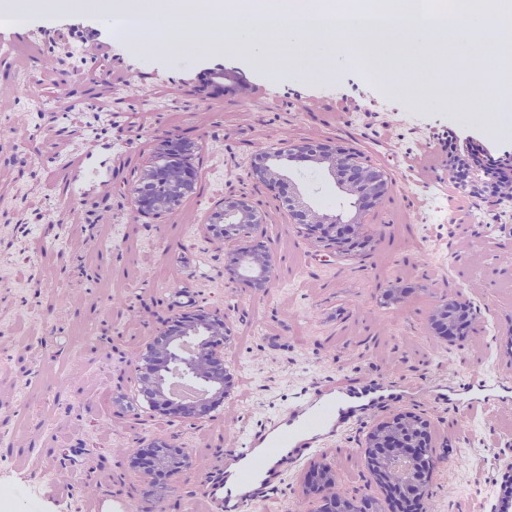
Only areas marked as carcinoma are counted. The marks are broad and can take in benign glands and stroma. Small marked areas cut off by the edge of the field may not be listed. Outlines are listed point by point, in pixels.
Prostate tissue from a needle core, H&E.
Diagnosis: adenocarcinoma of the prostate
Gleason pattern 3: about 40% of the tissue
Pattern 3:
(198, 72) (191, 87) (215, 105) (214, 122) (203, 135) (183, 131) (161, 156) (143, 159) (130, 188) (130, 215) (149, 234) (158, 230) (157, 224) (188, 209) (198, 230) (198, 245) (223, 257) (231, 285) (211, 302) (181, 305) (149, 334) (137, 363) (139, 403) (160, 427) (130, 460) (128, 511) (172, 511) (177, 483) (189, 476) (204, 491) (202, 500) (212, 511) (267, 511) (297, 481) (297, 511) (430, 511) (434, 492) (461, 458) (459, 439) (449, 432) (444, 411) (470, 374) (474, 333) (482, 329) (488, 315) (494, 315) (511, 337) (511, 304) (454, 299) (442, 290) (440, 270) (391, 274) (392, 256) (400, 245) (391, 227) (398, 175) (391, 159) (368, 135) (352, 131) (291, 138) (255, 150) (240, 165) (244, 175) (265, 188) (303, 228) (320, 253) (362, 266) (375, 292) (375, 312) (426, 312) (429, 341) (459, 365) (459, 376) (443, 388) (397, 387) (382, 379) (345, 380) (312, 388) (213, 468) (204, 466) (204, 437) (233, 404) (234, 345) (255, 309) (271, 293) (282, 266) (267, 207) (259, 195) (238, 188) (213, 211) (208, 210) (210, 185) (231, 135) (234, 112) (250, 91) (250, 77) (242, 68)
(436, 137) (442, 182) (459, 194) (470, 195) (480, 230) (490, 244) (511, 246) (511, 173) (506, 172) (503, 159) (476, 140)